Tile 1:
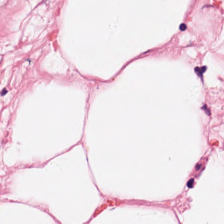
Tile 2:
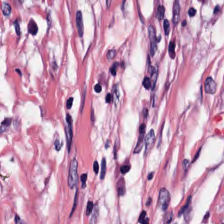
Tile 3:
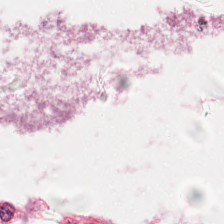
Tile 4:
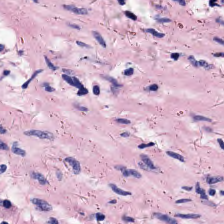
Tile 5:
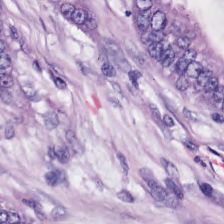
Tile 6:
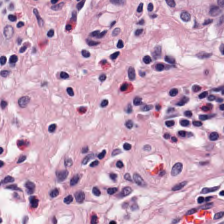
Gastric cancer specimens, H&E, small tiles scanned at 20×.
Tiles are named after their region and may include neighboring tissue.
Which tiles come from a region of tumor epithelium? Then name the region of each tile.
None of them.
Tile 1: adipose tissue.
Tile 2: stroma.
Tile 3: mucin.
Tile 4: smooth muscle.
Tile 5: stroma.
Tile 6: stroma.